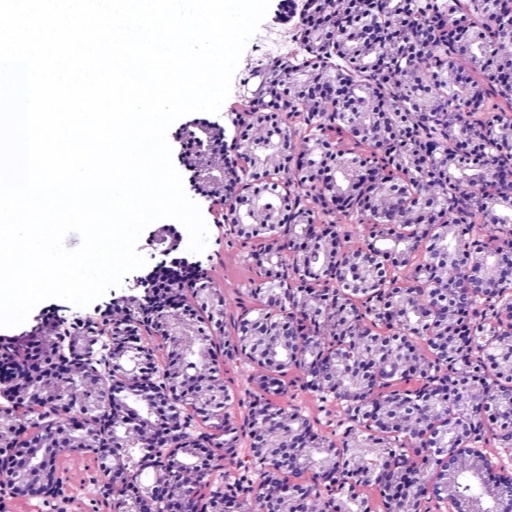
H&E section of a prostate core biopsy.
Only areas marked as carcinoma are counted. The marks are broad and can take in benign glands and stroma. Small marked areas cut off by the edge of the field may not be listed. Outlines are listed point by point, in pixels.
Adenocarcinoma, Gleason pattern 4 in nearly all of the tissue.
No cribriform glands.
Pattern 4:
511,0 309,18 246,98 220,244 4,344 0,511 511,511